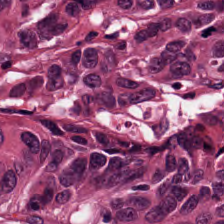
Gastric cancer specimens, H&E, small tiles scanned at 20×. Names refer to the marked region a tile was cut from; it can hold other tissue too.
Tissue type: tumor epithelium.
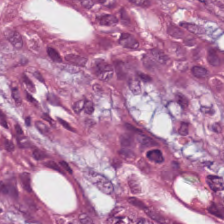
Tissue type: tumor epithelium.
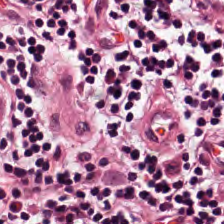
Tissue type: lymphocyte aggregate.
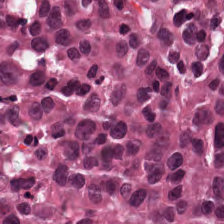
Tissue type: tumor epithelium.
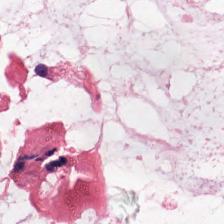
Tissue type: mucin.
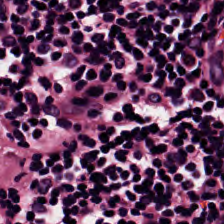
Tissue type: lymphocyte aggregate.